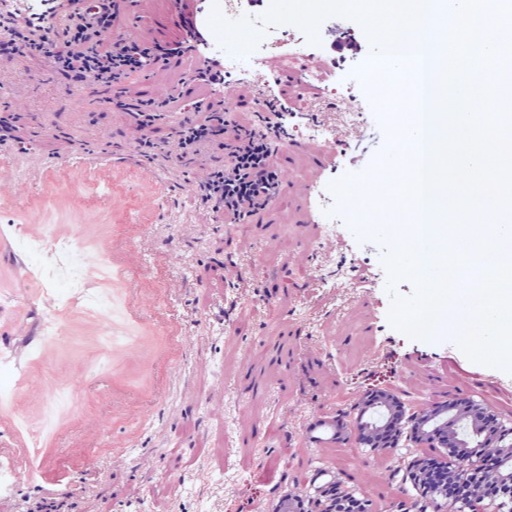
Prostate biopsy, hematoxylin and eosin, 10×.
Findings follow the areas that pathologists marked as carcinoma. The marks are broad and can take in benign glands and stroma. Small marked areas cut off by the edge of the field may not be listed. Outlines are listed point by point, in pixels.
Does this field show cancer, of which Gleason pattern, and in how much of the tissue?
Yes: adenocarcinoma of the prostate, Gleason pattern 4.
Pattern 4 in about 5% of the tissue.
No cribriform glands.
Pattern 4:
(511, 404) (477, 392) (428, 404) (386, 466) (383, 491) (402, 511) (511, 511)